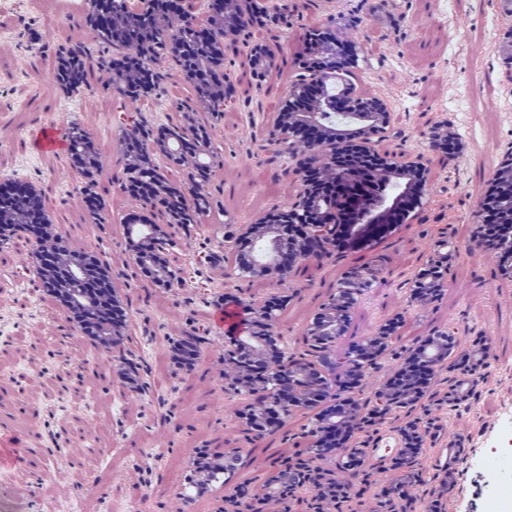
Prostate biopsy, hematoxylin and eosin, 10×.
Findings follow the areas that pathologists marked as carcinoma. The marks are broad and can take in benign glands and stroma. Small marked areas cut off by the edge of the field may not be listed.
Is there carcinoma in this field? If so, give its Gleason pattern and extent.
Yes: adenocarcinoma, Gleason pattern 4.
Pattern 4 in about 50% of the tissue.
Cribriform pattern: absent.